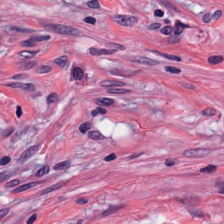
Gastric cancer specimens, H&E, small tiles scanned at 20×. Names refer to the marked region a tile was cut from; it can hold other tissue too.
Tissue type: stroma.